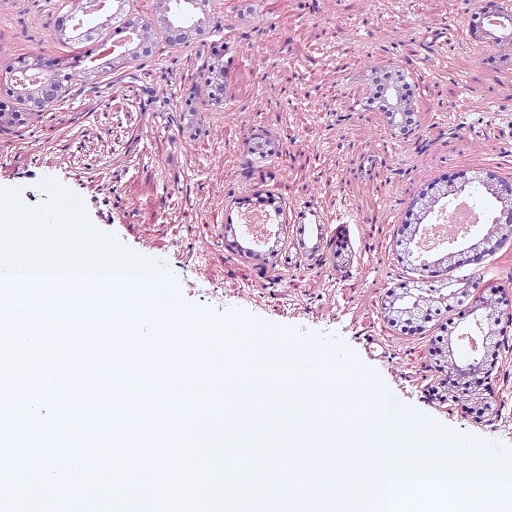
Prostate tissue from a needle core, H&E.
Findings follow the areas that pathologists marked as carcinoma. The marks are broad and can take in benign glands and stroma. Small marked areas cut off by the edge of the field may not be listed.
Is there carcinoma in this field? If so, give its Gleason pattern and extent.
Yes: adenocarcinoma, Gleason pattern 3.
Pattern 3 in about 20% of the tissue.